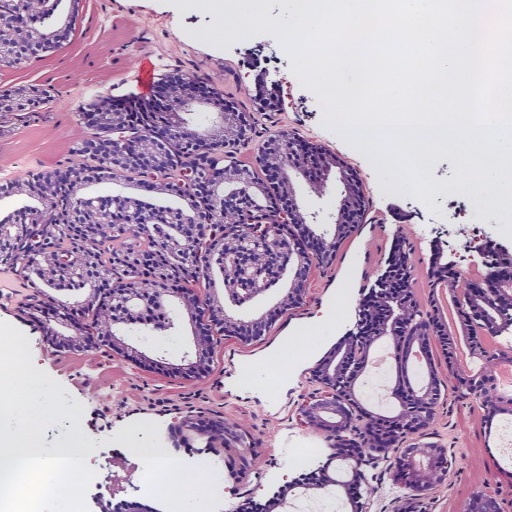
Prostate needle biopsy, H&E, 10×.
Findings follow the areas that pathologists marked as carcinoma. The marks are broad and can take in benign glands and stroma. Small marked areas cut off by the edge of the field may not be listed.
Adenocarcinoma of the prostate, Gleason pattern 3 in nearly all of the tissue.